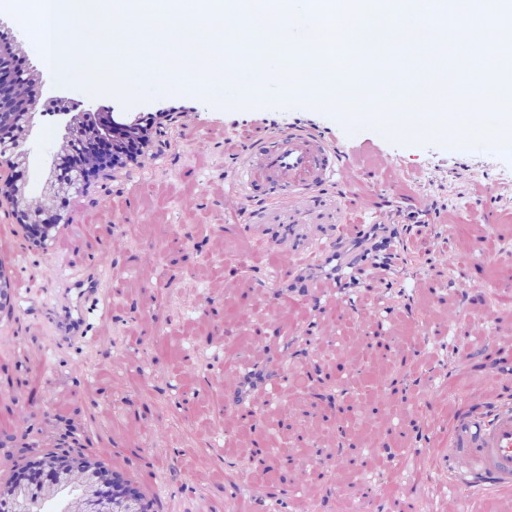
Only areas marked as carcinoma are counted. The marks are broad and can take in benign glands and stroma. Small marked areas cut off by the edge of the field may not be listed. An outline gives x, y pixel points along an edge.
Prostate biopsy, hematoxylin and eosin, 10×.
Benign prostatic tissue; no carcinoma.